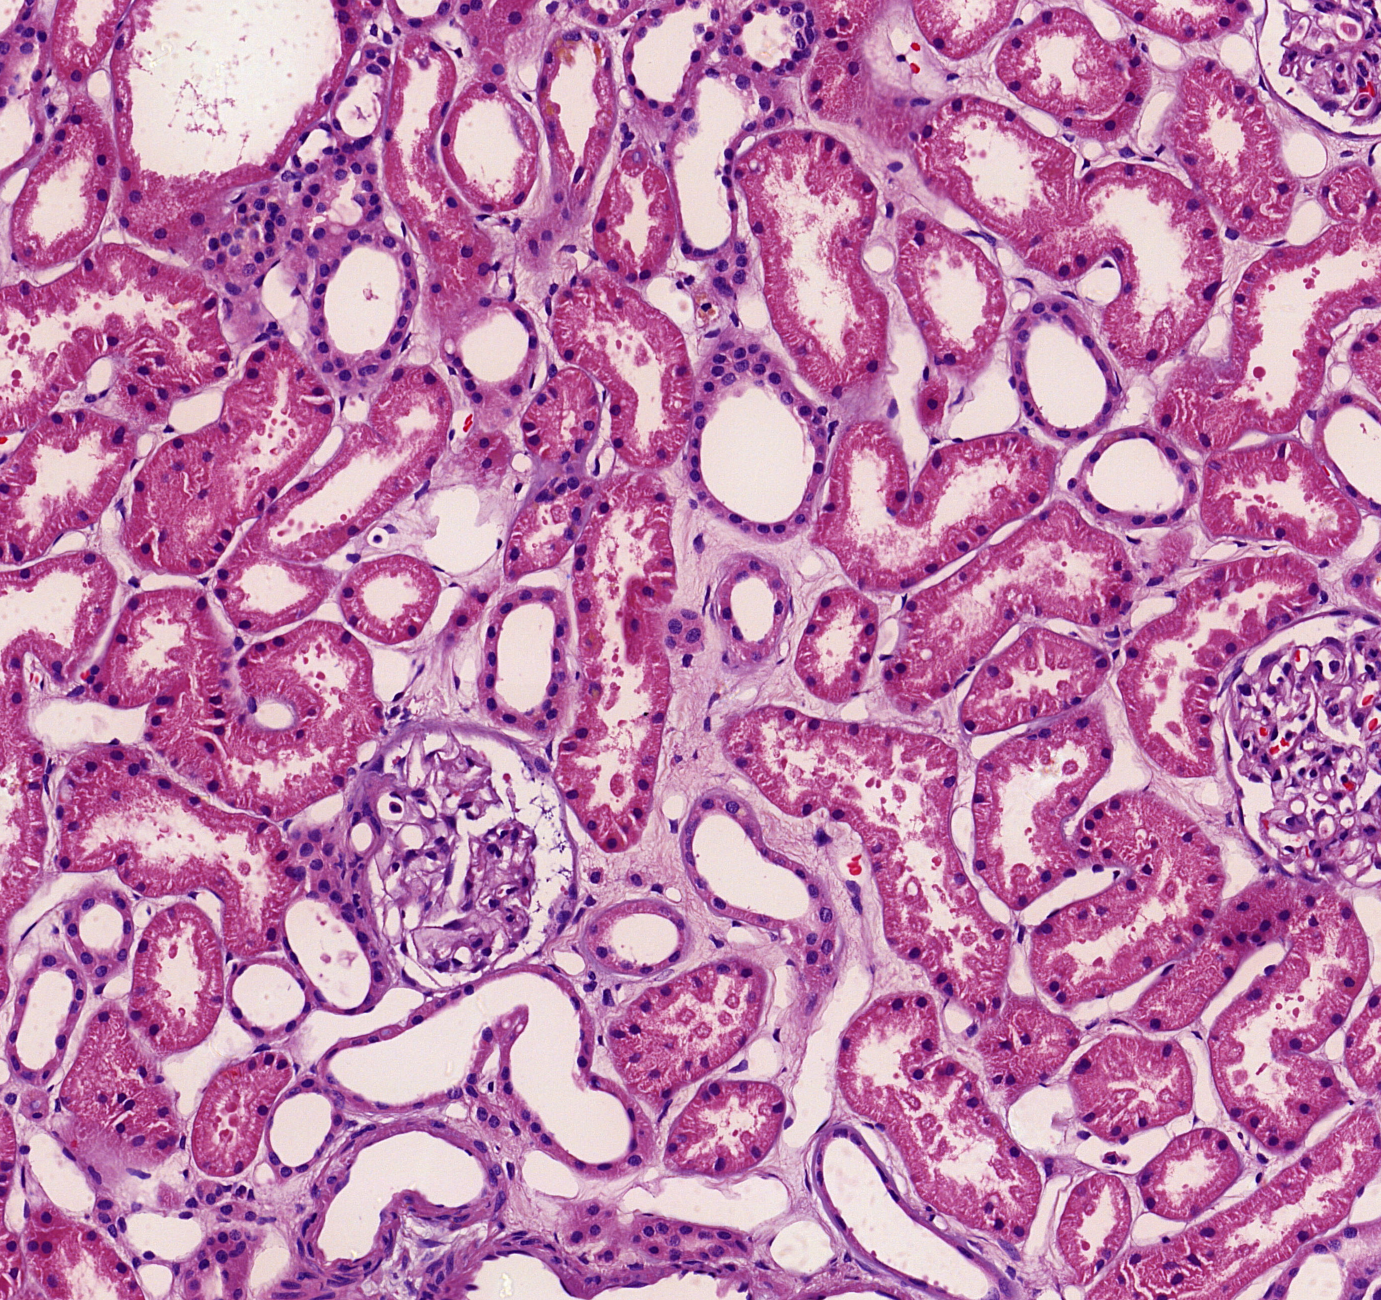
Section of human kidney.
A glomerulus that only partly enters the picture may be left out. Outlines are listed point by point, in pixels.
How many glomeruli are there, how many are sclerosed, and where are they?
2 glomeruli, none sclerosed.
Normal:
- 489,729 414,731 381,743 342,815 341,883 353,929 403,989 437,999 479,989 544,952 567,922 578,886 551,771
- 1326,601 1241,655 1224,708 1222,805 1242,851 1283,880 1332,898 1380,897 1380,603 (cut by the edge)